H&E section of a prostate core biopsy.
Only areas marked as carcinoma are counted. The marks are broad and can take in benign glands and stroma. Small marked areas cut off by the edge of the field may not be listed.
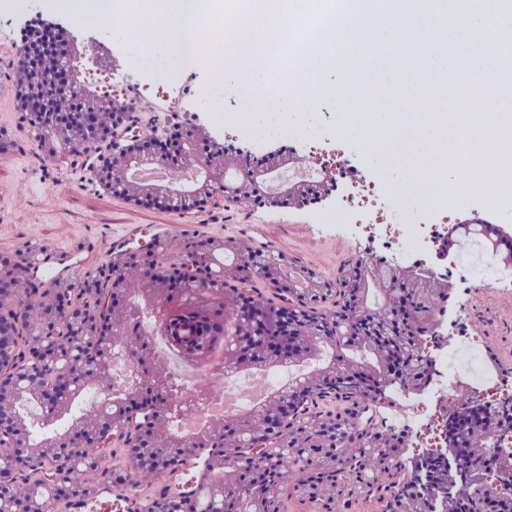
Adenocarcinoma of the prostate, Gleason pattern 4 in about 75% of the tissue.